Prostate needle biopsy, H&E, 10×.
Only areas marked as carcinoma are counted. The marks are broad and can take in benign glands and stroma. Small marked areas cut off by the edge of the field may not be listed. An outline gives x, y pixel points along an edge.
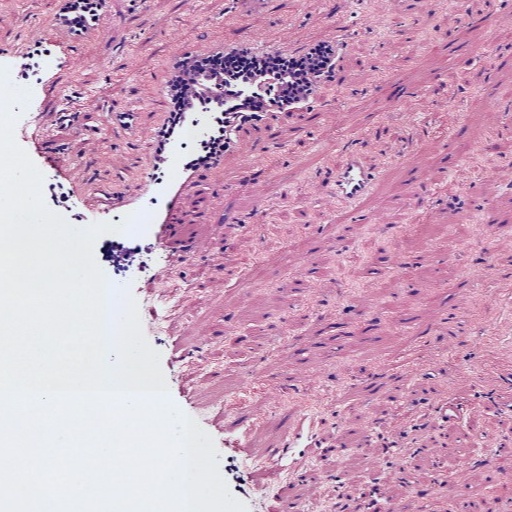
No carcinoma. Benign prostate.